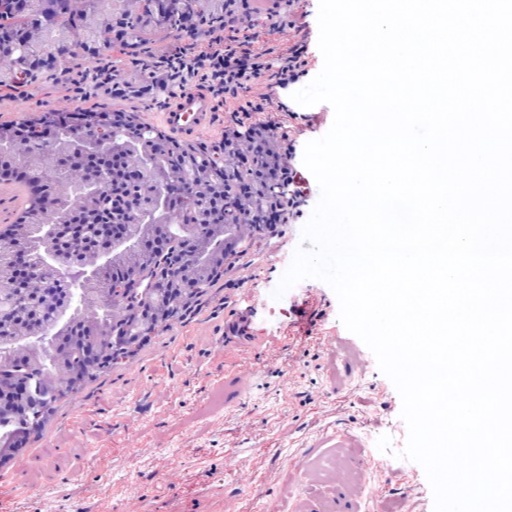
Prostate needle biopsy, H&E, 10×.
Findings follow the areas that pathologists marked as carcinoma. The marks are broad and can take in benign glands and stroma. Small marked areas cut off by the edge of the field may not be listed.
Diagnosis: prostatic adenocarcinoma
Gleason pattern 4: about 65% of the tissue